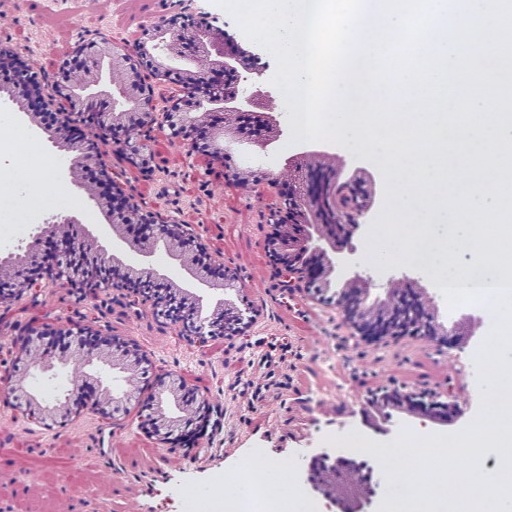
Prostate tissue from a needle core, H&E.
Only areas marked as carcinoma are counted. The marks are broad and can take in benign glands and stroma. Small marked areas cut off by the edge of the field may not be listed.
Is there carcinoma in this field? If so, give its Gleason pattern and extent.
Benign prostatic tissue; no carcinoma.